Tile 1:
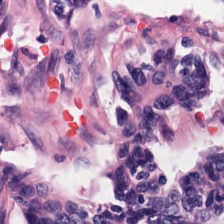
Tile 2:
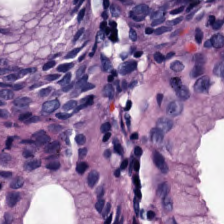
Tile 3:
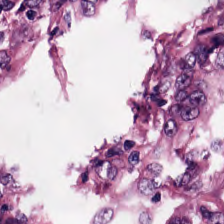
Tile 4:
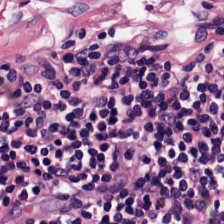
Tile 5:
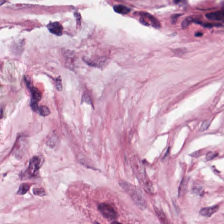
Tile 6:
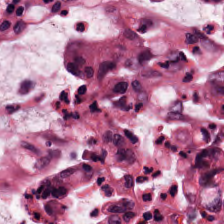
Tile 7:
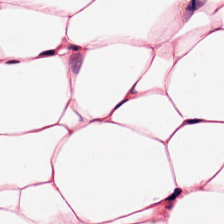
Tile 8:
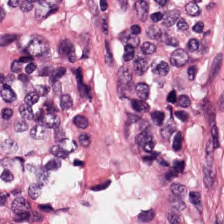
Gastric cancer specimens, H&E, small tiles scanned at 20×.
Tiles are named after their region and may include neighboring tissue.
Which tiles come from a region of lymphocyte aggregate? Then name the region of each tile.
Tile 4.
Tile 1: tumor epithelium.
Tile 2: normal gastric mucosa.
Tile 3: tumor epithelium.
Tile 4: lymphocyte aggregate.
Tile 5: stroma.
Tile 6: tumor epithelium.
Tile 7: adipose tissue.
Tile 8: tumor epithelium.